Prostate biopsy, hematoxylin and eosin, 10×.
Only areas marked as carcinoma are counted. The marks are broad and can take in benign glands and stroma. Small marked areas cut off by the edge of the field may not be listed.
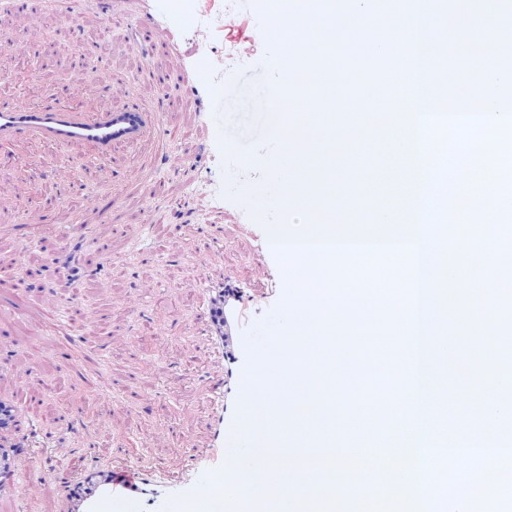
No carcinoma. Benign prostate.